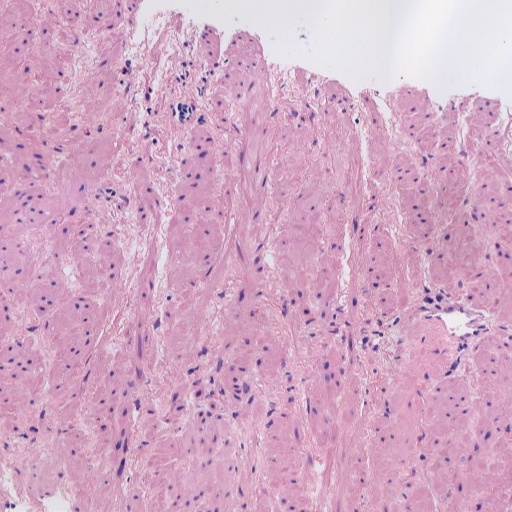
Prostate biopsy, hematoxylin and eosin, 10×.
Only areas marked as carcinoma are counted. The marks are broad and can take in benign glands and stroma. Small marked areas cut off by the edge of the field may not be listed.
No carcinoma. Benign prostate.